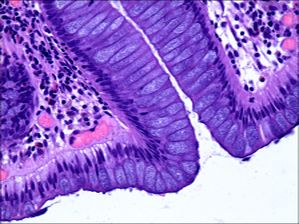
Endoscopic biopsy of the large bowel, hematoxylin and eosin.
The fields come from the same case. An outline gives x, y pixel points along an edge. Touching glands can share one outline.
Crypts in the picture above:
43,0 58,36 108,86 148,147 78,152 29,179 0,185 0,220 39,215 47,200 79,189 164,193 191,183 199,156 188,112 141,33 108,0
6,54 0,57 0,144 8,138 18,138 33,111 33,88 28,83 27,72
120,0 160,50 199,121 229,153 246,156 298,124 297,58 252,93 221,46 206,0
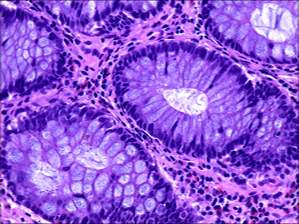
Crypts in the picture above:
0,5 0,99 14,91 25,95 55,87 67,72 61,39 45,18
0,139 0,172 14,199 51,223 202,219 198,206 172,196 139,140 101,110 34,112
37,3 49,14 55,14 63,24 83,25 90,20 104,19 115,9 145,19 151,13 161,11 167,0 37,0
115,62 120,106 180,152 208,160 228,153 237,165 259,170 298,159 298,102 267,80 253,86 213,50 168,40
202,0 199,16 211,35 256,59 298,64 296,0
Diagnosis: normal colorectal mucosa.